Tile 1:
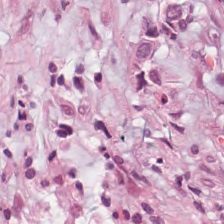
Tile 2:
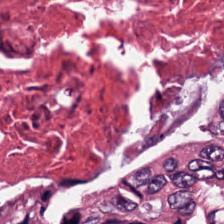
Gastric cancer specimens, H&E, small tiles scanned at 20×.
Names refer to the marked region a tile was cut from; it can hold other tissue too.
Tile 1: stroma.
Tile 2: debris.